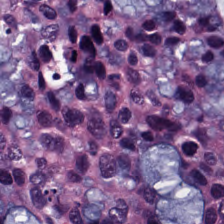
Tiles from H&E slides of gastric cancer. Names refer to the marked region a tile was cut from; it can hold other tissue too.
Tumor epithelium.
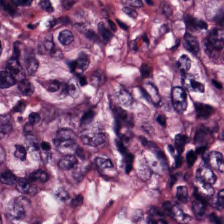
Tumor epithelium.
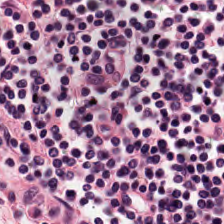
Lymphocyte aggregate.
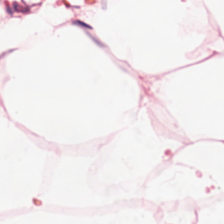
Adipose tissue.
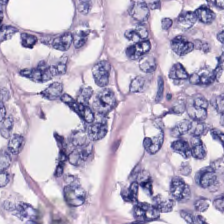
Tumor epithelium.
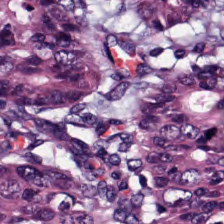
Tumor epithelium.